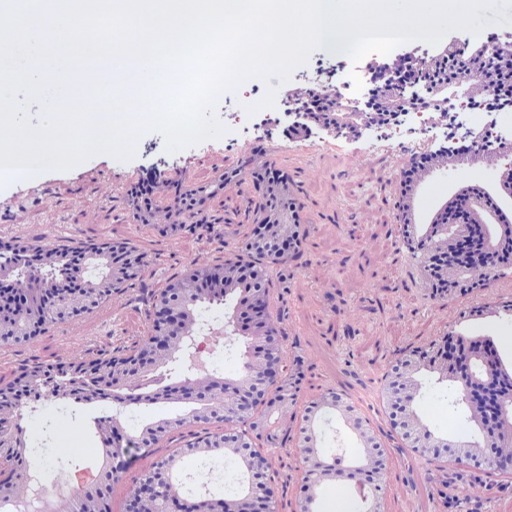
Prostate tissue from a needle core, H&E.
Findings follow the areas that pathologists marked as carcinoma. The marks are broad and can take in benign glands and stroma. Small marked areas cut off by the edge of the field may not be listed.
Prostatic adenocarcinoma, Gleason pattern 4 in about 70% of the tissue.
Cribriform glands are present.